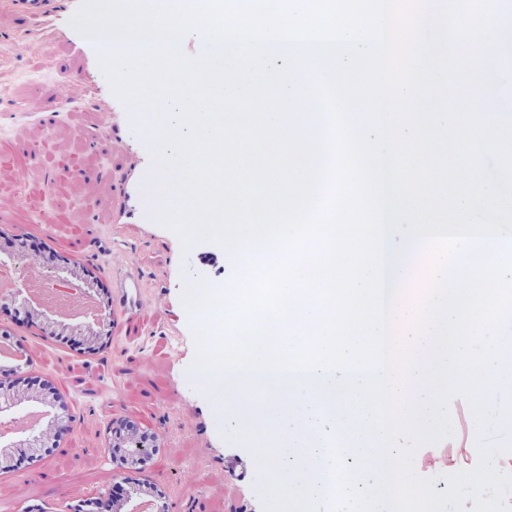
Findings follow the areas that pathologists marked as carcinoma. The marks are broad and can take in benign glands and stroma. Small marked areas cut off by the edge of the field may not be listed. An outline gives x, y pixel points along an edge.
Prostate biopsy, hematoxylin and eosin, 10×.
Adenocarcinoma, Gleason pattern 3 in about 30% of the tissue.
Pattern 3:
0,219 0,476 43,464 75,431 67,401 43,374 30,371 32,358 17,342 17,328 31,327 24,331 43,336 34,330 105,318 114,325 117,320 106,289 87,262 48,232 20,234
185,508 168,504 173,498 173,475 154,473 141,466 164,448 164,437 143,418 110,416 103,435 106,452 114,463 109,479 99,483 85,498 73,502 22,500 14,511 185,511